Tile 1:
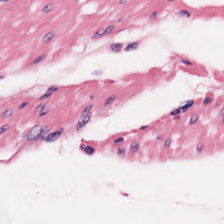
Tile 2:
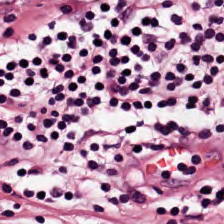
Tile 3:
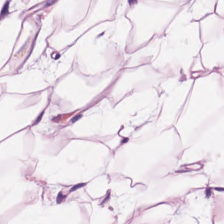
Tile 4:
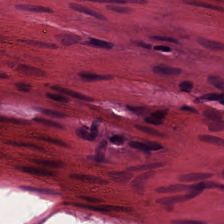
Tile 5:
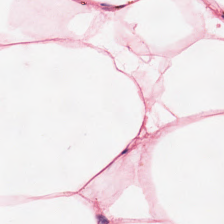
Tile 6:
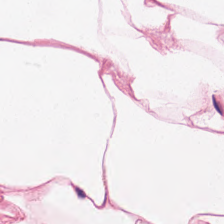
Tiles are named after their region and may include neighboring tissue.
Stomach tissue of gastric cancer patients, hematoxylin and eosin.
Tile 1: smooth muscle.
Tile 2: lymphocyte aggregate.
Tile 3: adipose tissue.
Tile 4: smooth muscle.
Tile 5: adipose tissue.
Tile 6: adipose tissue.